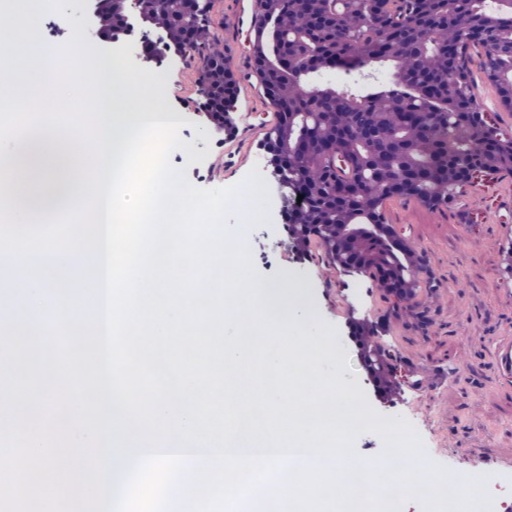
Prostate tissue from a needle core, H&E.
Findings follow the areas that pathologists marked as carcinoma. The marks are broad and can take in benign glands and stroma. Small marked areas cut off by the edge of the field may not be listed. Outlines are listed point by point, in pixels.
Diagnosis: adenocarcinoma of the prostate
Gleason pattern 4: about 70% of the tissue
Cribriform glands are present.
Pattern 4:
(119, 0) (187, 57) (187, 104) (214, 133) (268, 146) (384, 410) (414, 418) (428, 387) (400, 328) (426, 281) (395, 208) (464, 213) (511, 186) (511, 0)